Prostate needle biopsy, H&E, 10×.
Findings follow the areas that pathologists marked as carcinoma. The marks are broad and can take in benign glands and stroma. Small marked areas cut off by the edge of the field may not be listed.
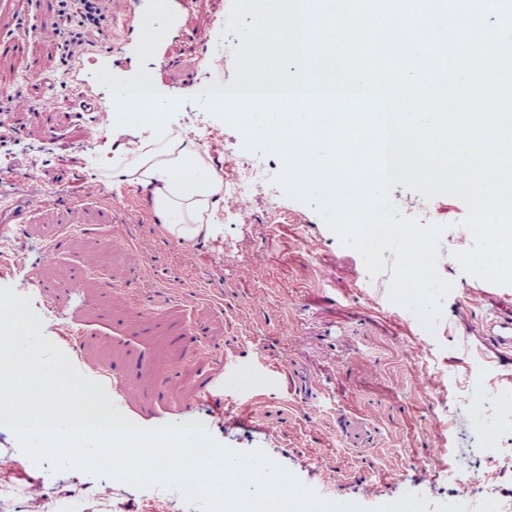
Benign prostatic tissue; no carcinoma.